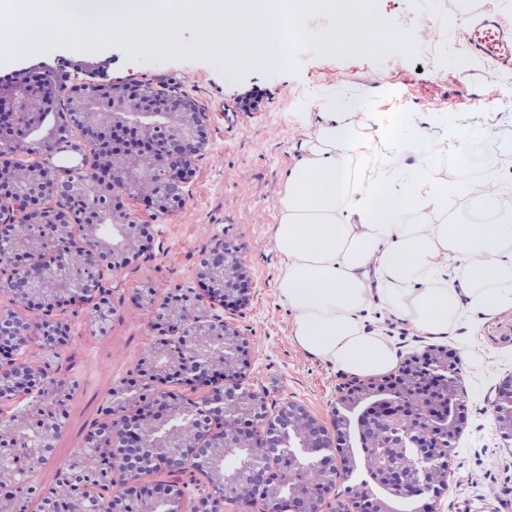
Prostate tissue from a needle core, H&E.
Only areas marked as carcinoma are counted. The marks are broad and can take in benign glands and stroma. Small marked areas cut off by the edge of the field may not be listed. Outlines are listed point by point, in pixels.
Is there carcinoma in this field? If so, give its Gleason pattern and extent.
Yes: prostatic adenocarcinoma, Gleason pattern 4.
Pattern 4 in about 80% of the tissue.
Pattern 4:
(0, 78) (0, 511) (511, 511) (511, 367) (479, 401) (466, 369) (511, 348) (430, 340) (337, 381) (261, 328) (226, 132) (187, 74)